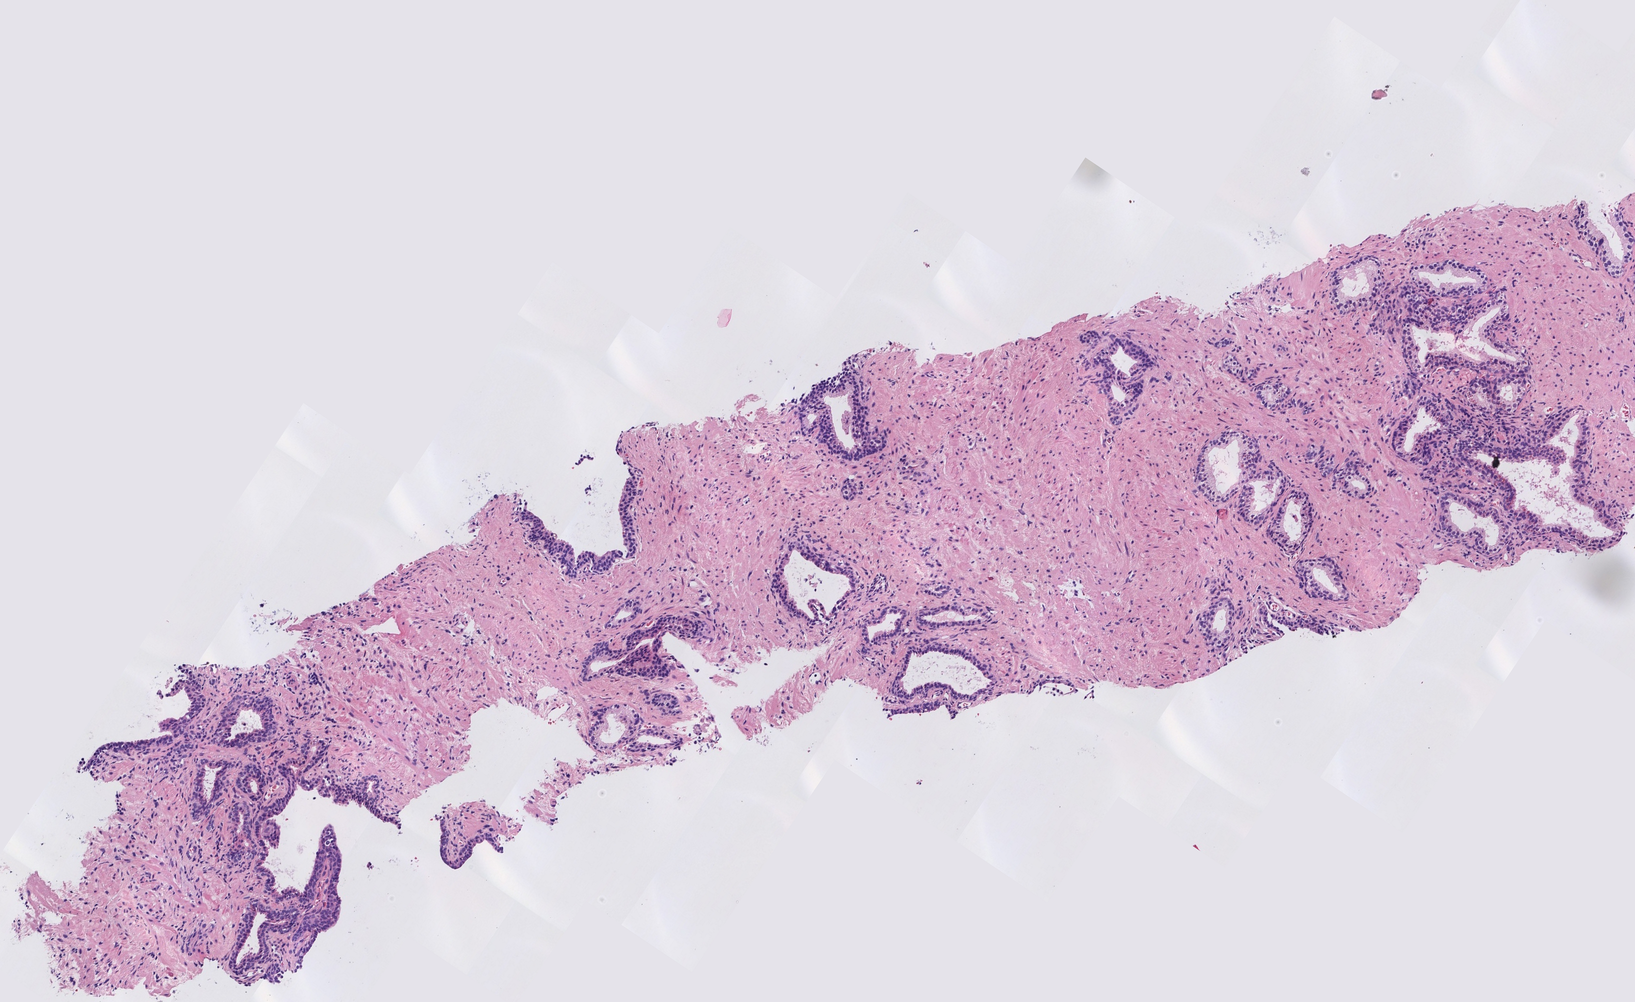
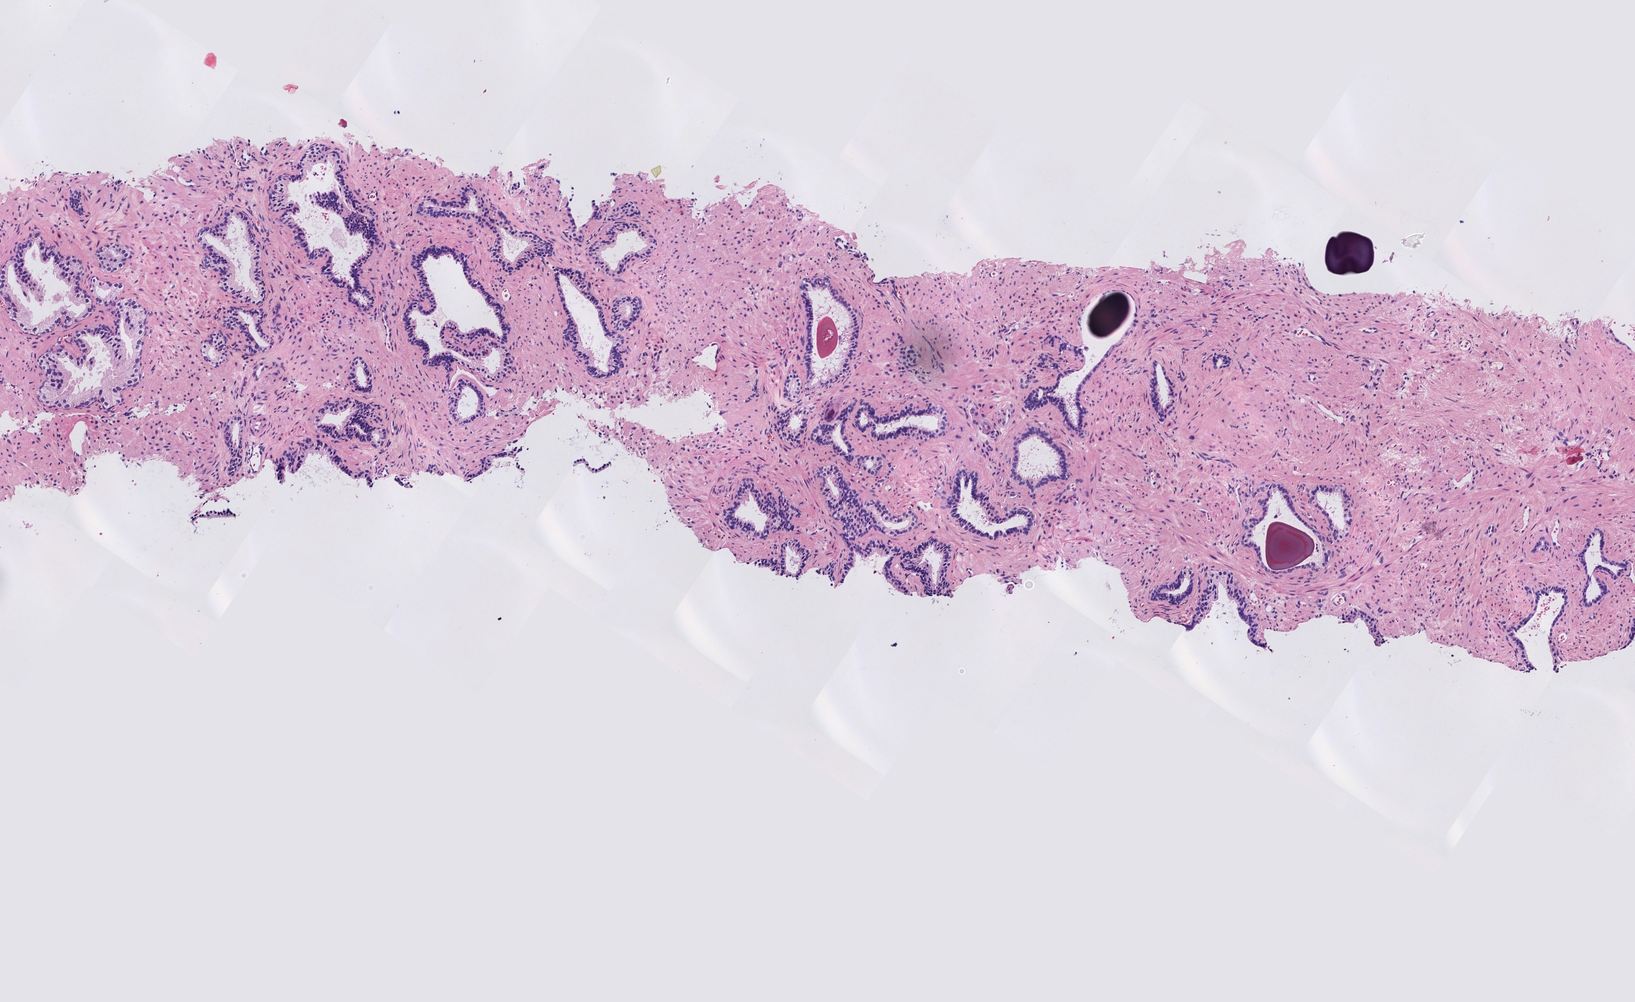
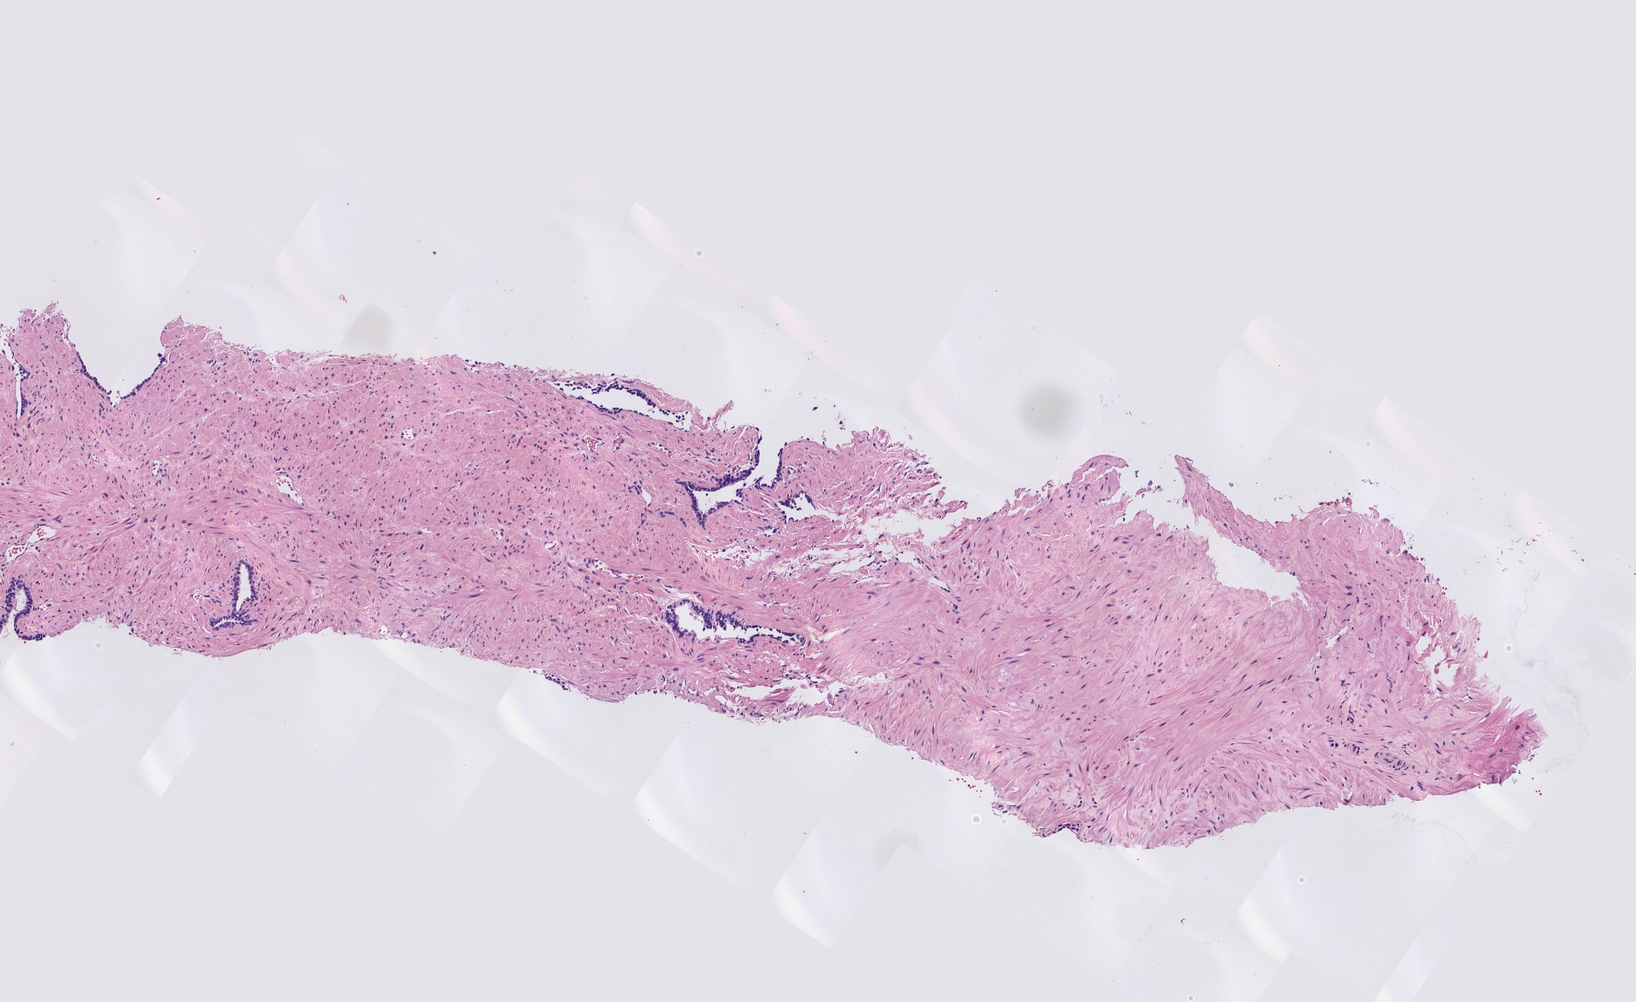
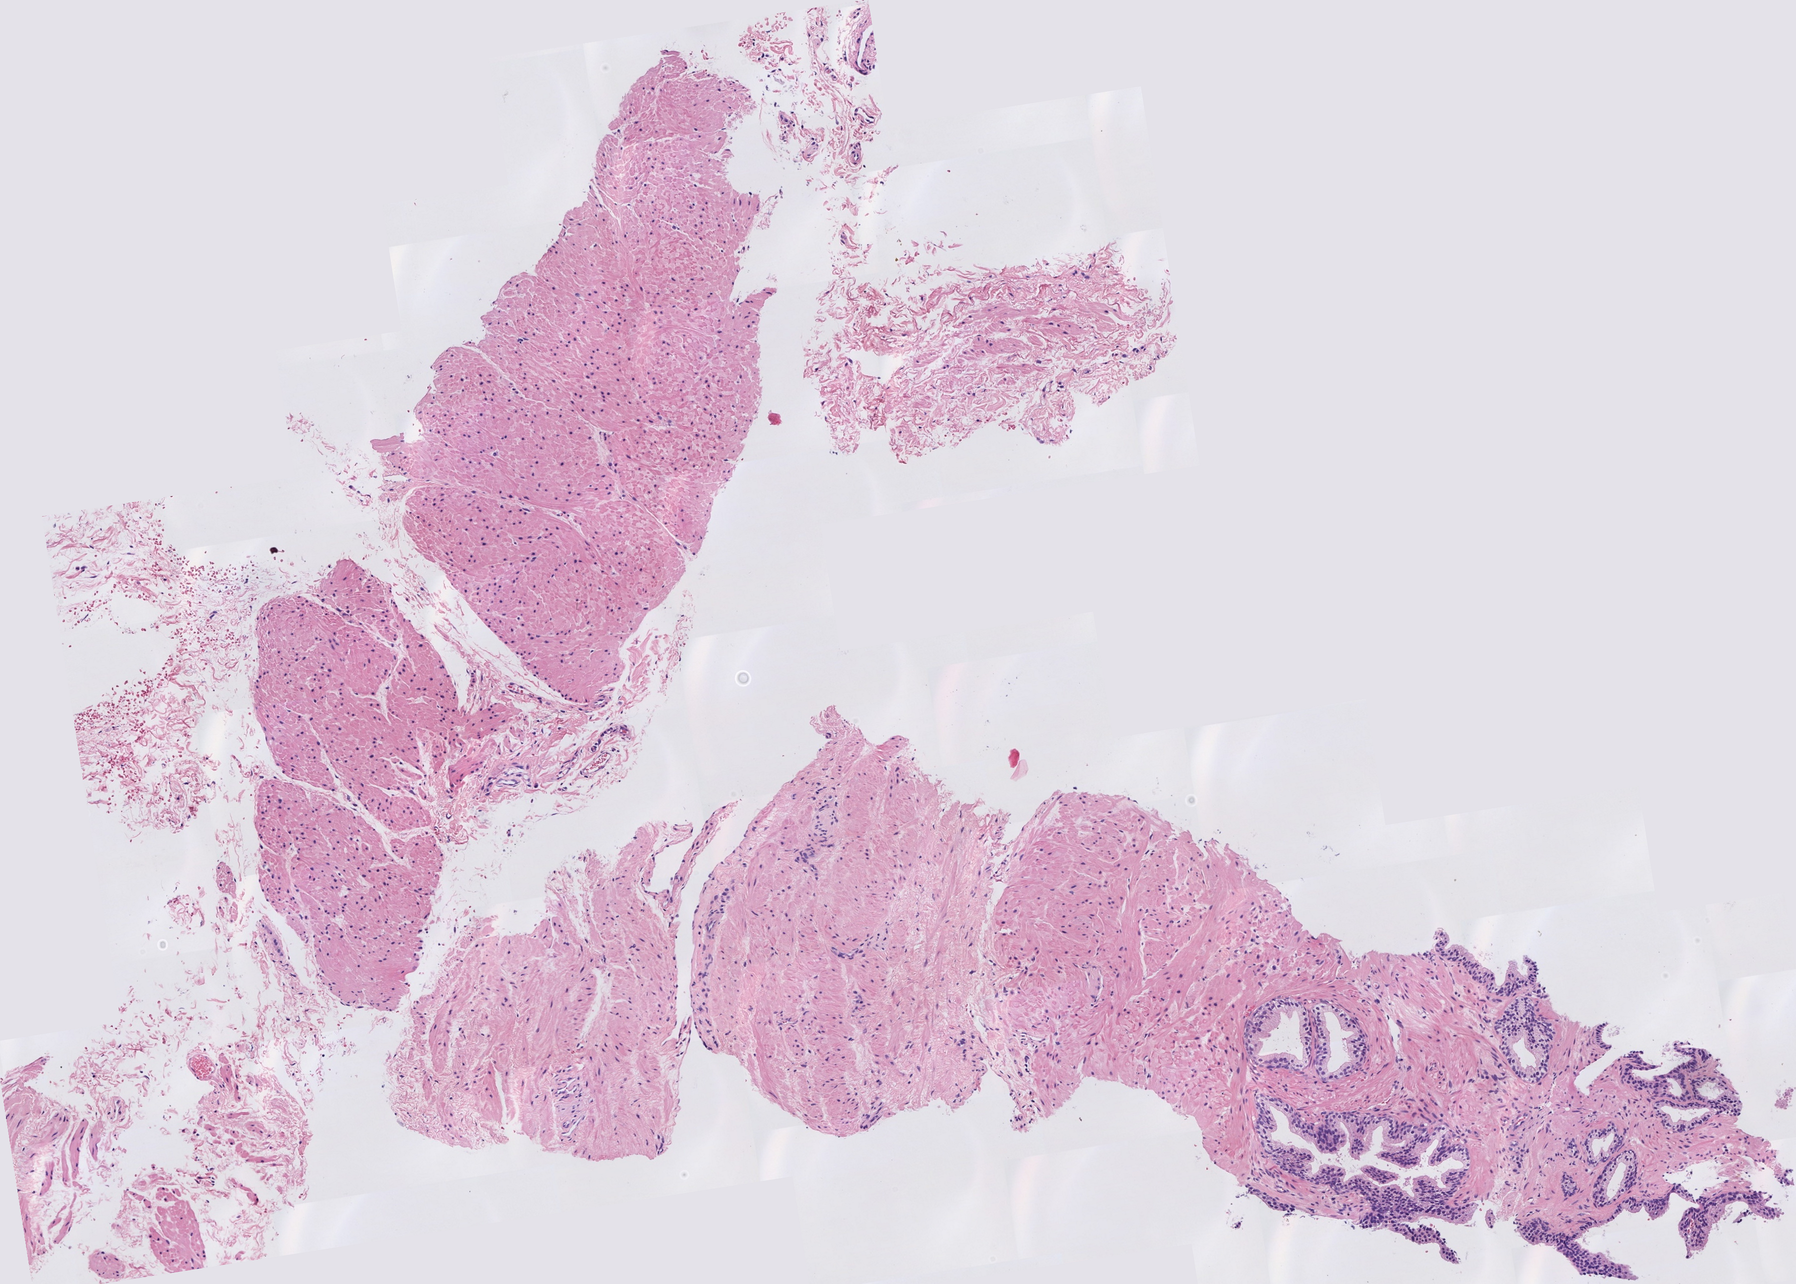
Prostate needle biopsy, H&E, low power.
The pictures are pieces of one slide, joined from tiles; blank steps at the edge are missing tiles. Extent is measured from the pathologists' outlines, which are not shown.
Diagnosis: benign prostatic tissue, negative for malignancy.